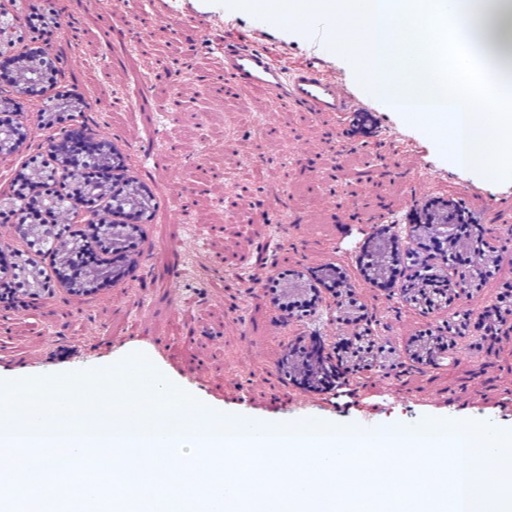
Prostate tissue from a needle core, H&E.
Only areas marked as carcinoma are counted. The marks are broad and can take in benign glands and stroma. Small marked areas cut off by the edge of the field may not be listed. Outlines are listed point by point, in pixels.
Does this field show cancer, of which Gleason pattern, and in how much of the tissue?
Yes: adenocarcinoma of the prostate, Gleason pattern 3.
Pattern 3 in under 5% of the tissue.
Pattern 3:
48,51 24,49 16,52 0,66 0,83 22,106 21,113 16,119 0,118 0,171 0,167 21,154 28,143 30,130 25,122 25,111 32,101 58,88 59,71 55,65 55,58